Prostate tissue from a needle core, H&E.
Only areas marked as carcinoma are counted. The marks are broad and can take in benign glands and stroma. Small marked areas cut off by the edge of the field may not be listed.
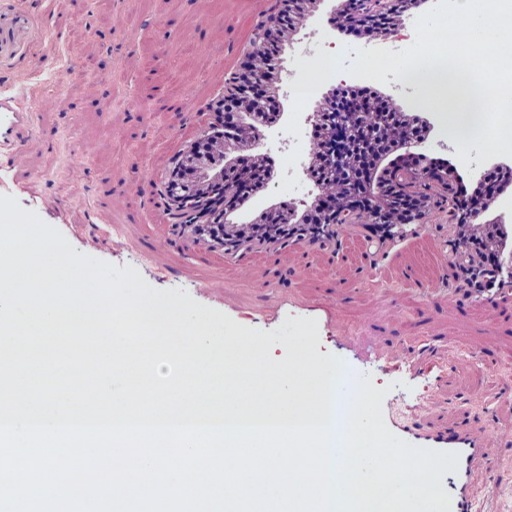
Benign prostatic tissue; no carcinoma.